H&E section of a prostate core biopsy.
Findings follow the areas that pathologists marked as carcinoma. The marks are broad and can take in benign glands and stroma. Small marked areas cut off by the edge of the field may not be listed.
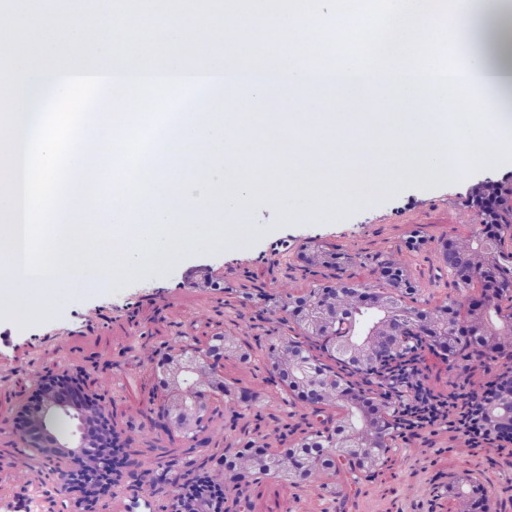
Adenocarcinoma, Gleason pattern 4 in about 40% of the tissue.